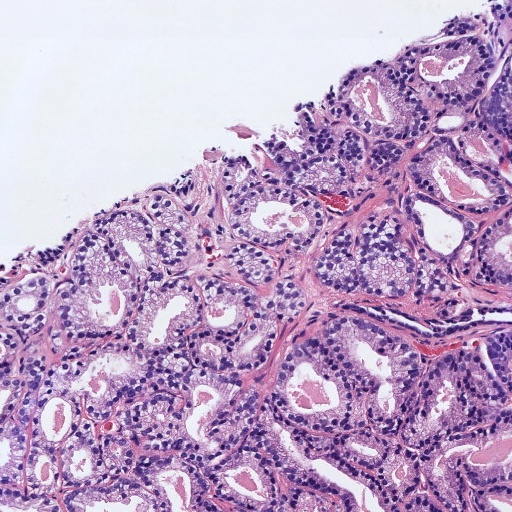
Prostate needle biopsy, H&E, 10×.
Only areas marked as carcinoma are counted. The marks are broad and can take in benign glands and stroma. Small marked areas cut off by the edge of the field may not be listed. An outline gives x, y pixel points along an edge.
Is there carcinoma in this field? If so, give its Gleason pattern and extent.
Yes: adenocarcinoma, Gleason pattern 3.
Pattern 3 in nearly all of the tissue.
Pattern 3:
511,0 0,260 0,511 511,511